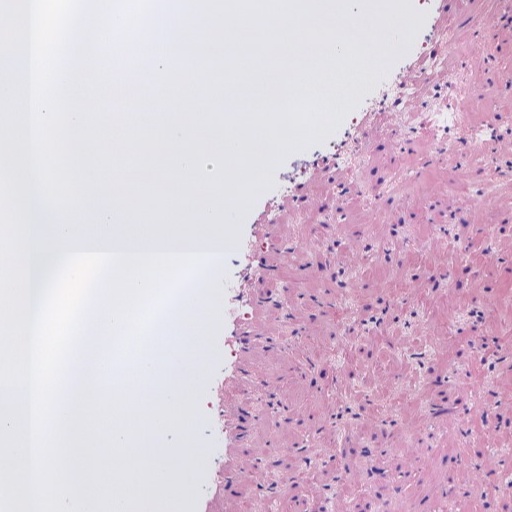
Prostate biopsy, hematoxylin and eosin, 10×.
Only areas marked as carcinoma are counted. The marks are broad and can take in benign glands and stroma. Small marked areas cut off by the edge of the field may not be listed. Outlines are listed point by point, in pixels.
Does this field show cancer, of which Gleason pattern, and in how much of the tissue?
No carcinoma. Benign prostate.